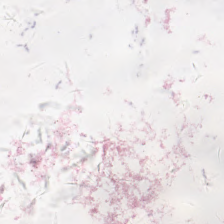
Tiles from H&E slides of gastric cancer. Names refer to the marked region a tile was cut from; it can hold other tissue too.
Region of mucin.
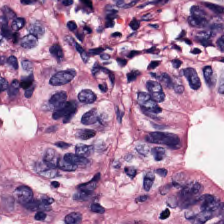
Region of tumor epithelium.
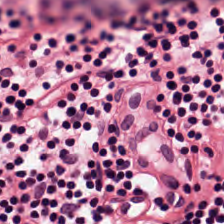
Region of lymphocyte aggregate.
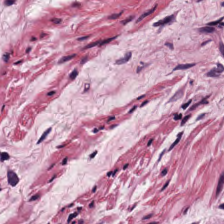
Region of smooth muscle.
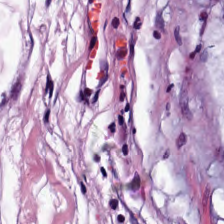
Region of stroma.
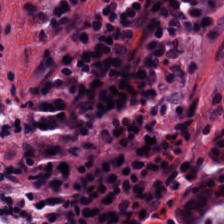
Region of lymphocyte aggregate.